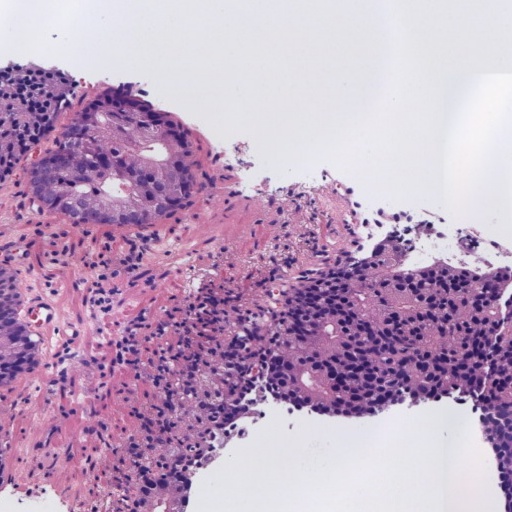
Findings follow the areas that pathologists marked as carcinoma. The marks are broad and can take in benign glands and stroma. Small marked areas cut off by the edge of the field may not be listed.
Prostate biopsy, hematoxylin and eosin, 10×.
Diagnosis: adenocarcinoma of the prostate
Gleason pattern 4: about 40% of the tissue
Gleason pattern 3: under 5% of the tissue
There is a cribriform component.